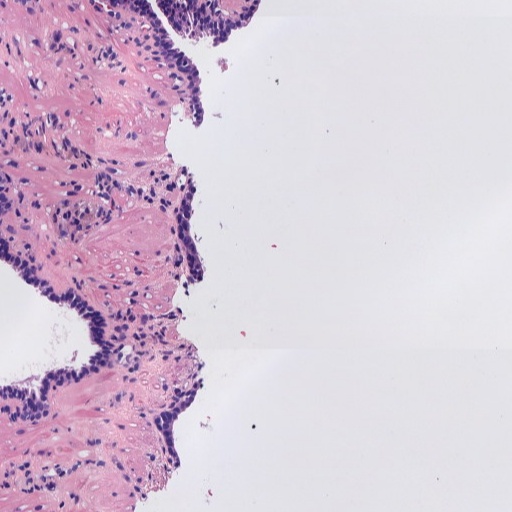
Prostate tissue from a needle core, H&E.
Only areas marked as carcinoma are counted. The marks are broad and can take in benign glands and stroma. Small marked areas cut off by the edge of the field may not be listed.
No carcinoma. Benign prostate.